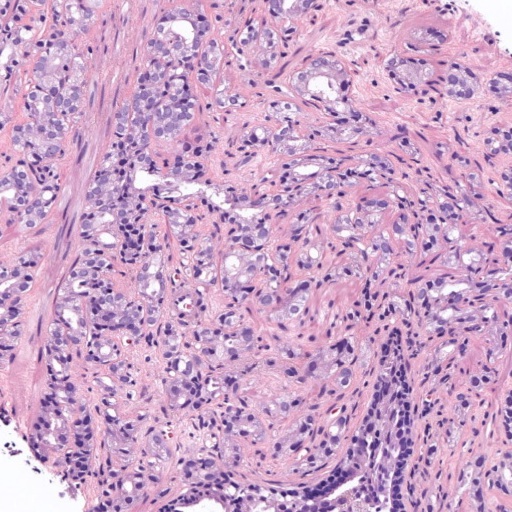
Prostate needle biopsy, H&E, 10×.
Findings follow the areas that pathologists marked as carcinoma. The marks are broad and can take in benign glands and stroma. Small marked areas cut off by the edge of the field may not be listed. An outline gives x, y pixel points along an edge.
Adenocarcinoma, Gleason pattern 4 in about 90% of the tissue.
Cribriform pattern: absent.
Pattern 4:
0,0 0,413 64,498 300,490 401,293 466,248 403,311 403,511 511,511 511,242 480,241 511,228 511,73 458,68 431,25 341,69 309,44 320,0